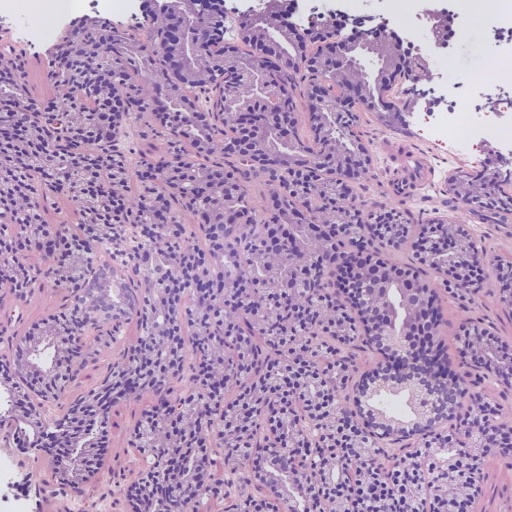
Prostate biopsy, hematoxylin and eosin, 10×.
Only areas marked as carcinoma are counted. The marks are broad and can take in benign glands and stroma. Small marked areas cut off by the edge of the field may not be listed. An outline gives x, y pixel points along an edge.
Adenocarcinoma, Gleason pattern 4 in nearly all of the tissue.
Pattern 4:
(0, 25) (0, 439) (54, 511) (511, 511) (511, 197) (412, 145) (393, 41) (198, 19) (44, 53)